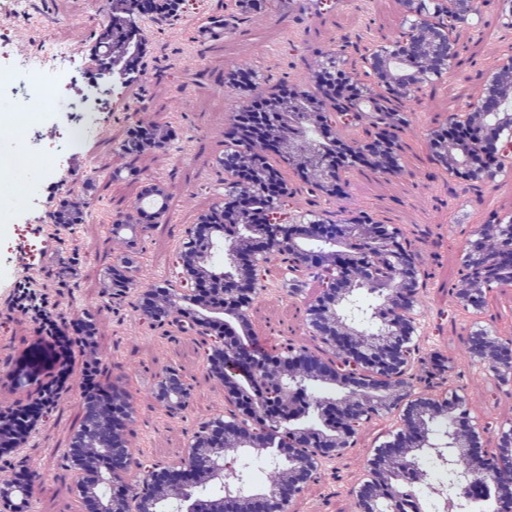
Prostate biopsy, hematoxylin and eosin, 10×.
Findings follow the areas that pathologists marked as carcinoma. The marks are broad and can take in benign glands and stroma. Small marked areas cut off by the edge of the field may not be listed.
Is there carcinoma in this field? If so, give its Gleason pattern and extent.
Yes: adenocarcinoma of the prostate, Gleason pattern 4.
Pattern 4 in about 5% of the tissue.